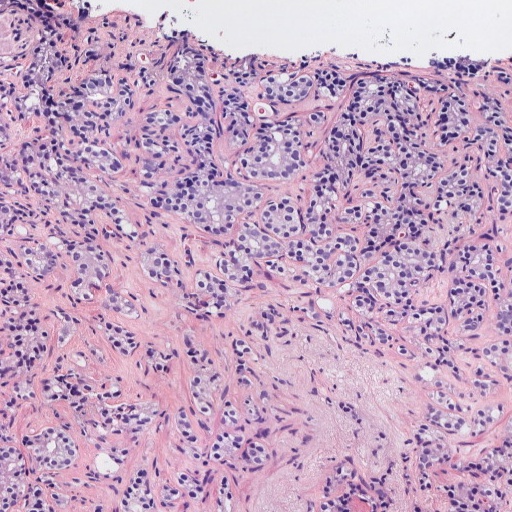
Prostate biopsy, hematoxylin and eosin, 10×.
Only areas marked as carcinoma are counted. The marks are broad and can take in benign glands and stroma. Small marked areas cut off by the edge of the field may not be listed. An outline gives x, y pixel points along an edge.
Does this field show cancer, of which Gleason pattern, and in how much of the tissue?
Yes: adenocarcinoma, Gleason pattern 4.
Pattern 4 in nearly all of the tissue.
Cribriform pattern: absent.
Pattern 4:
(0, 32) (0, 511) (511, 511) (511, 61) (238, 91)